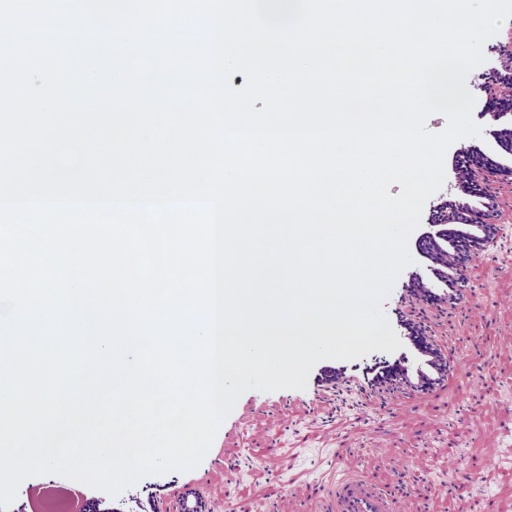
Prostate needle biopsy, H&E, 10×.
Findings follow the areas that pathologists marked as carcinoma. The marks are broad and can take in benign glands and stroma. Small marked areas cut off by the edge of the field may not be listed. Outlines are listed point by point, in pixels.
Benign prostatic tissue; no carcinoma.